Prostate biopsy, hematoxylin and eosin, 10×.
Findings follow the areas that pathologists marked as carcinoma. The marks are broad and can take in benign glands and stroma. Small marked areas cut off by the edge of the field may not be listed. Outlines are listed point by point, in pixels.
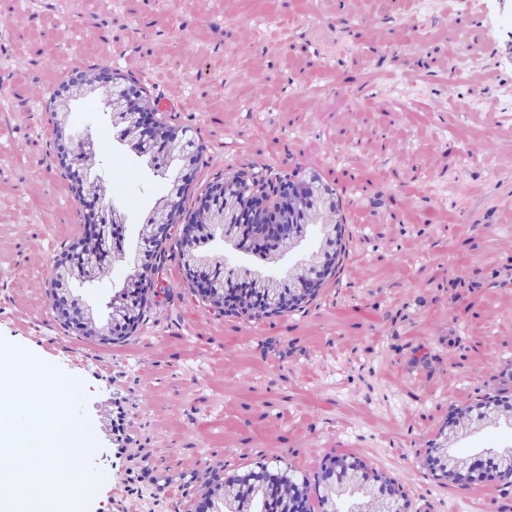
Benign prostatic tissue; no carcinoma.